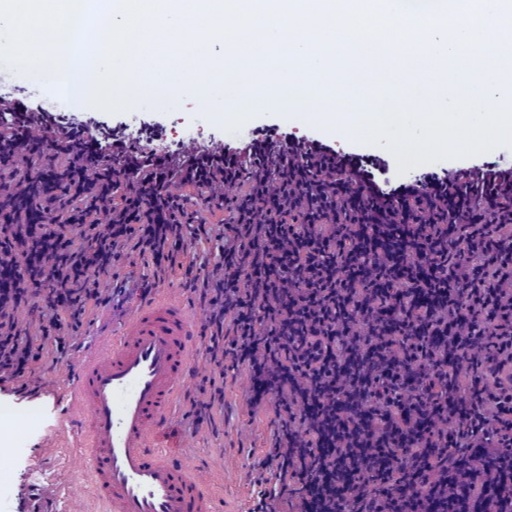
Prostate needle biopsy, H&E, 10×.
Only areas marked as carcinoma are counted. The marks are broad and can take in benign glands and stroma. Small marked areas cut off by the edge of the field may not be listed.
Prostatic adenocarcinoma, Gleason pattern 5 in about 75% of the tissue.